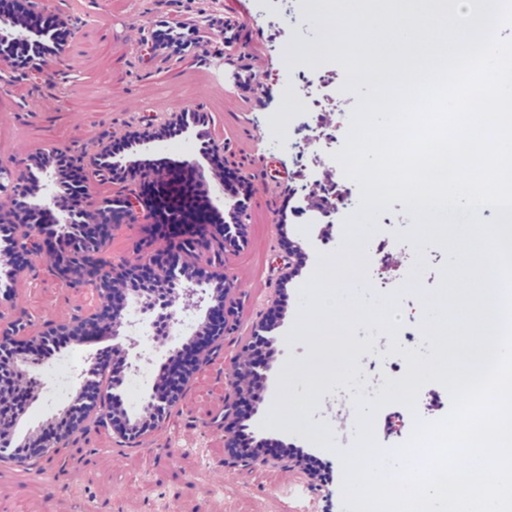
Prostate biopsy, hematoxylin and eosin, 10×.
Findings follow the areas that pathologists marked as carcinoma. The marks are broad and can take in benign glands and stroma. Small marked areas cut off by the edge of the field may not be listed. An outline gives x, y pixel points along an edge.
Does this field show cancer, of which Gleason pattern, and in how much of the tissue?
Benign prostatic tissue; no carcinoma.